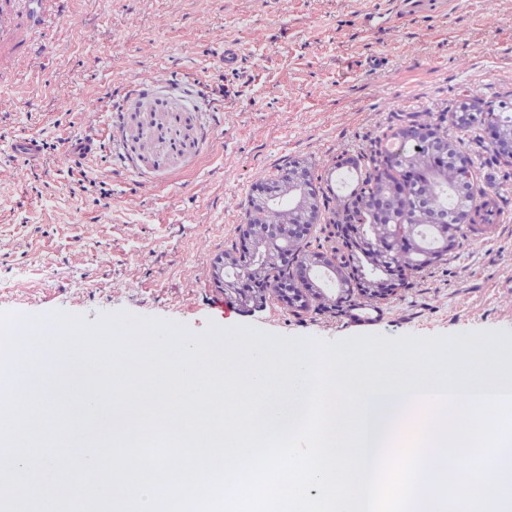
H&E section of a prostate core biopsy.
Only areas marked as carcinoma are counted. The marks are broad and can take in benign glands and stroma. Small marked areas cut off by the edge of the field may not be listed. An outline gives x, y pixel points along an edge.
Adenocarcinoma, Gleason pattern 4 in about 35% of the tissue.
No cribriform glands.
Pattern 4:
(511, 78) (322, 141) (244, 154) (227, 172) (219, 236) (191, 263) (182, 302) (287, 322) (390, 320) (511, 231)